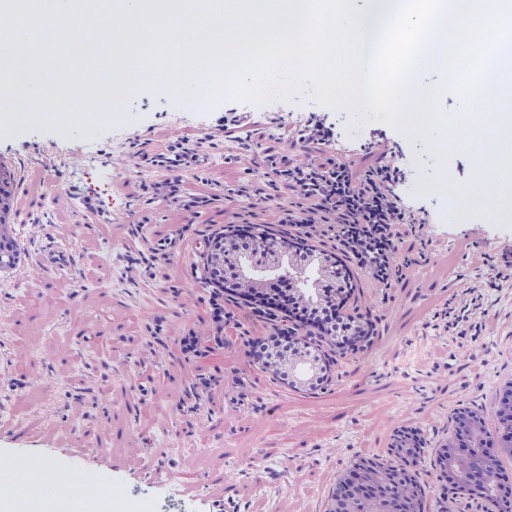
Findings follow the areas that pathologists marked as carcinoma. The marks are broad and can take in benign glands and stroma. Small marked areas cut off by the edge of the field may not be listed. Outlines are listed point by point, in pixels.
Prostate biopsy, hematoxylin and eosin, 10×.
Adenocarcinoma of the prostate, Gleason pattern 5 in about 20% and pattern 4 in about 10% of the tissue.
Pattern 5:
123,137 122,147 129,159 138,159 145,168 165,171 163,175 134,176 144,196 140,205 151,209 165,205 188,216 182,224 161,228 151,217 162,211 144,213 128,222 126,239 114,251 121,266 115,288 126,284 141,291 143,279 158,282 160,256 168,249 177,249 192,227 207,213 200,206 218,201 270,202 282,188 301,199 316,200 307,205 292,201 289,206 298,210 296,214 281,213 272,222 280,228 293,227 312,239 315,246 330,246 378,282 380,298 387,307 397,304 390,268 401,250 399,245 410,244 408,236 396,229 397,223 403,224 409,215 377,171 385,162 383,147 357,158 331,149 302,149 290,144 284,125 278,122 254,123 235,132 190,132 172,142 143,139 133,133
191,255 188,258 188,276 196,290 194,295 196,301 201,301 210,313 209,343 205,345 201,331 197,330 194,324 188,323 184,327 178,342 179,356 171,346 171,340 165,333 167,326 170,324 168,315 152,310 150,317 144,318 142,321 142,327 147,337 145,347 150,357 153,357 154,360 162,360 163,364 158,371 148,371 144,380 137,380 135,389 138,397 148,397 155,385 162,379 167,380 172,387 178,386 176,372 179,376 186,377 186,382 173,403 175,418 183,423 183,438 186,442 196,436 195,423 198,420 203,420 203,426 211,427 213,423 224,416 219,410 219,401 215,395 218,389 227,381 230,381 233,388 225,394 223,408 230,413 234,411 237,416 243,417 234,420 234,425 228,430 226,440 246,439 252,433 251,427 246,423 258,422 265,416 269,403 249,385 246,374 234,357 230,340 218,334 227,327 231,327 236,330 236,337 240,340 249,340 253,338 253,332 242,317 224,301 228,297 225,292 210,283 195,255
Pattern 4:
0,152 0,272 12,272 23,262 23,255 10,228 16,197 16,179 8,155
511,377 484,406 456,407 436,429 385,430 333,474 318,511 511,511